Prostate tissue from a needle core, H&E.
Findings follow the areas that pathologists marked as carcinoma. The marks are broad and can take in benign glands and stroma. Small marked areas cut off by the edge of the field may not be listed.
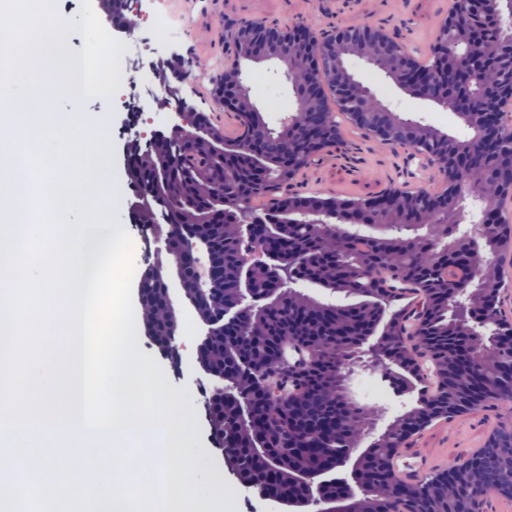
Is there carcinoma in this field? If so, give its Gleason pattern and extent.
Yes: adenocarcinoma of the prostate, Gleason pattern 4.
Pattern 4 in about 85% of the tissue.
Cribriform pattern: absent.